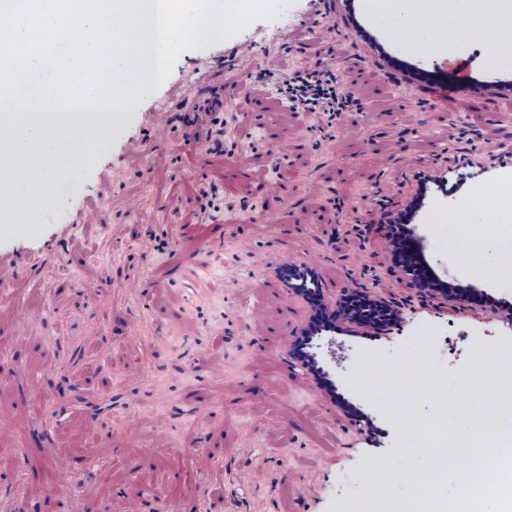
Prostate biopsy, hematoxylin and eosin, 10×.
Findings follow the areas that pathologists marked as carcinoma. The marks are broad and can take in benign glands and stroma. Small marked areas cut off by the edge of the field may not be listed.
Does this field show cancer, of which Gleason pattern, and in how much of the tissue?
Benign prostatic tissue; no carcinoma.